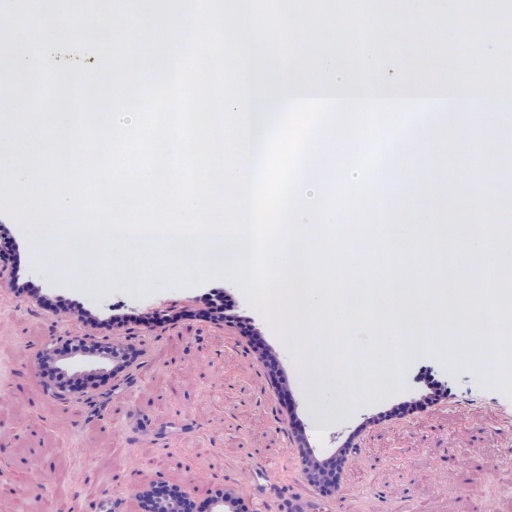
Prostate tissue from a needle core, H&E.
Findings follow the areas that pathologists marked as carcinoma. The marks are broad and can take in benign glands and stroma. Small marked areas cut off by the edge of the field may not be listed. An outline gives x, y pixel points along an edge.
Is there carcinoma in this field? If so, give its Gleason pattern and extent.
No carcinoma. Benign prostate.